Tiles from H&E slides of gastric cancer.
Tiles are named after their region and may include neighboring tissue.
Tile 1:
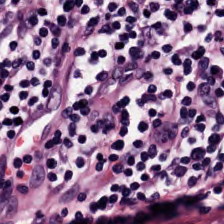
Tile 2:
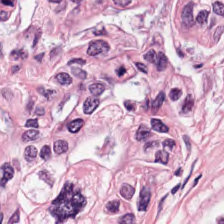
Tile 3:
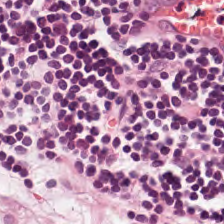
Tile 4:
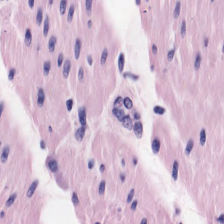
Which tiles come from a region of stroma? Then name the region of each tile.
None of them.
Tile 1: lymphocyte aggregate.
Tile 2: tumor epithelium.
Tile 3: lymphocyte aggregate.
Tile 4: muscle.